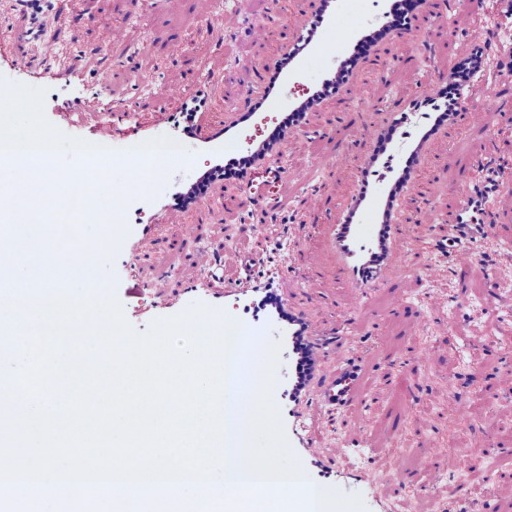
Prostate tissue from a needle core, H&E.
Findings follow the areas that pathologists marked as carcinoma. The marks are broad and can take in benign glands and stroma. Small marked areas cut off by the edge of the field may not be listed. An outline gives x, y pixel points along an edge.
Benign prostatic tissue; no carcinoma.